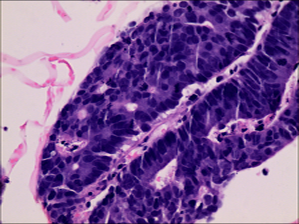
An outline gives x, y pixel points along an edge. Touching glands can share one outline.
Colorectal mucosa, biopsy, H&E.
Tumor:
(298, 0) (182, 0) (122, 32) (43, 151) (52, 223) (194, 223) (215, 211) (224, 180) (298, 135)
This is colorectal adenocarcinoma.